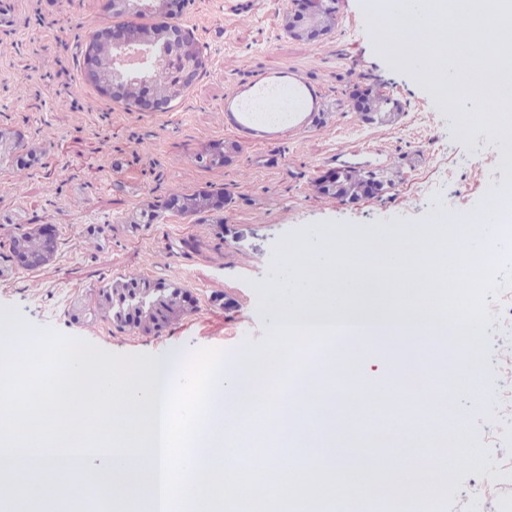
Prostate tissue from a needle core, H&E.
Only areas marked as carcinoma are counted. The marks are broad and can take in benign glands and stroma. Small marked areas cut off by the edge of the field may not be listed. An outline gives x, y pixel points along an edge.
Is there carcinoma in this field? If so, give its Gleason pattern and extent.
Yes: adenocarcinoma, Gleason pattern 3.
Pattern 3 in about 90% of the tissue.
Pattern 3:
(0, 0) (0, 273) (126, 347) (211, 318) (170, 256) (226, 255) (413, 189) (408, 169) (337, 141) (415, 129) (409, 99) (358, 63) (339, 0)